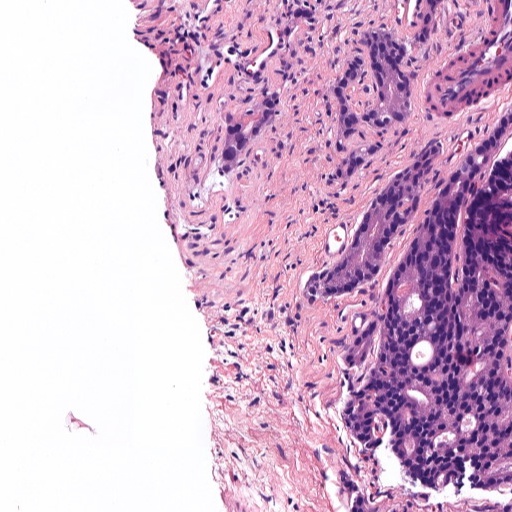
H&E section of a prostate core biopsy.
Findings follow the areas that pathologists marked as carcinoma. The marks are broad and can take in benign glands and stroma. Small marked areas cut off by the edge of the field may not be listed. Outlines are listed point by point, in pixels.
Diagnosis: prostatic adenocarcinoma
Gleason pattern 4: about 25% of the tissue
There is a cribriform component.
Pattern 4:
511,100 394,255 374,354 338,412 353,451 384,450 431,492 465,481 511,491 511,150 474,191 511,132